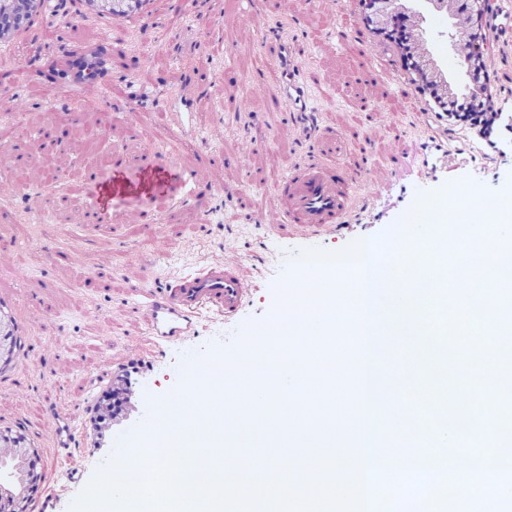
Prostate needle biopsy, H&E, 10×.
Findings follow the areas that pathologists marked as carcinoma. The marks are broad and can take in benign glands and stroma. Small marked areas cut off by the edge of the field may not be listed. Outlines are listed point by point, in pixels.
Benign prostatic tissue; no carcinoma.